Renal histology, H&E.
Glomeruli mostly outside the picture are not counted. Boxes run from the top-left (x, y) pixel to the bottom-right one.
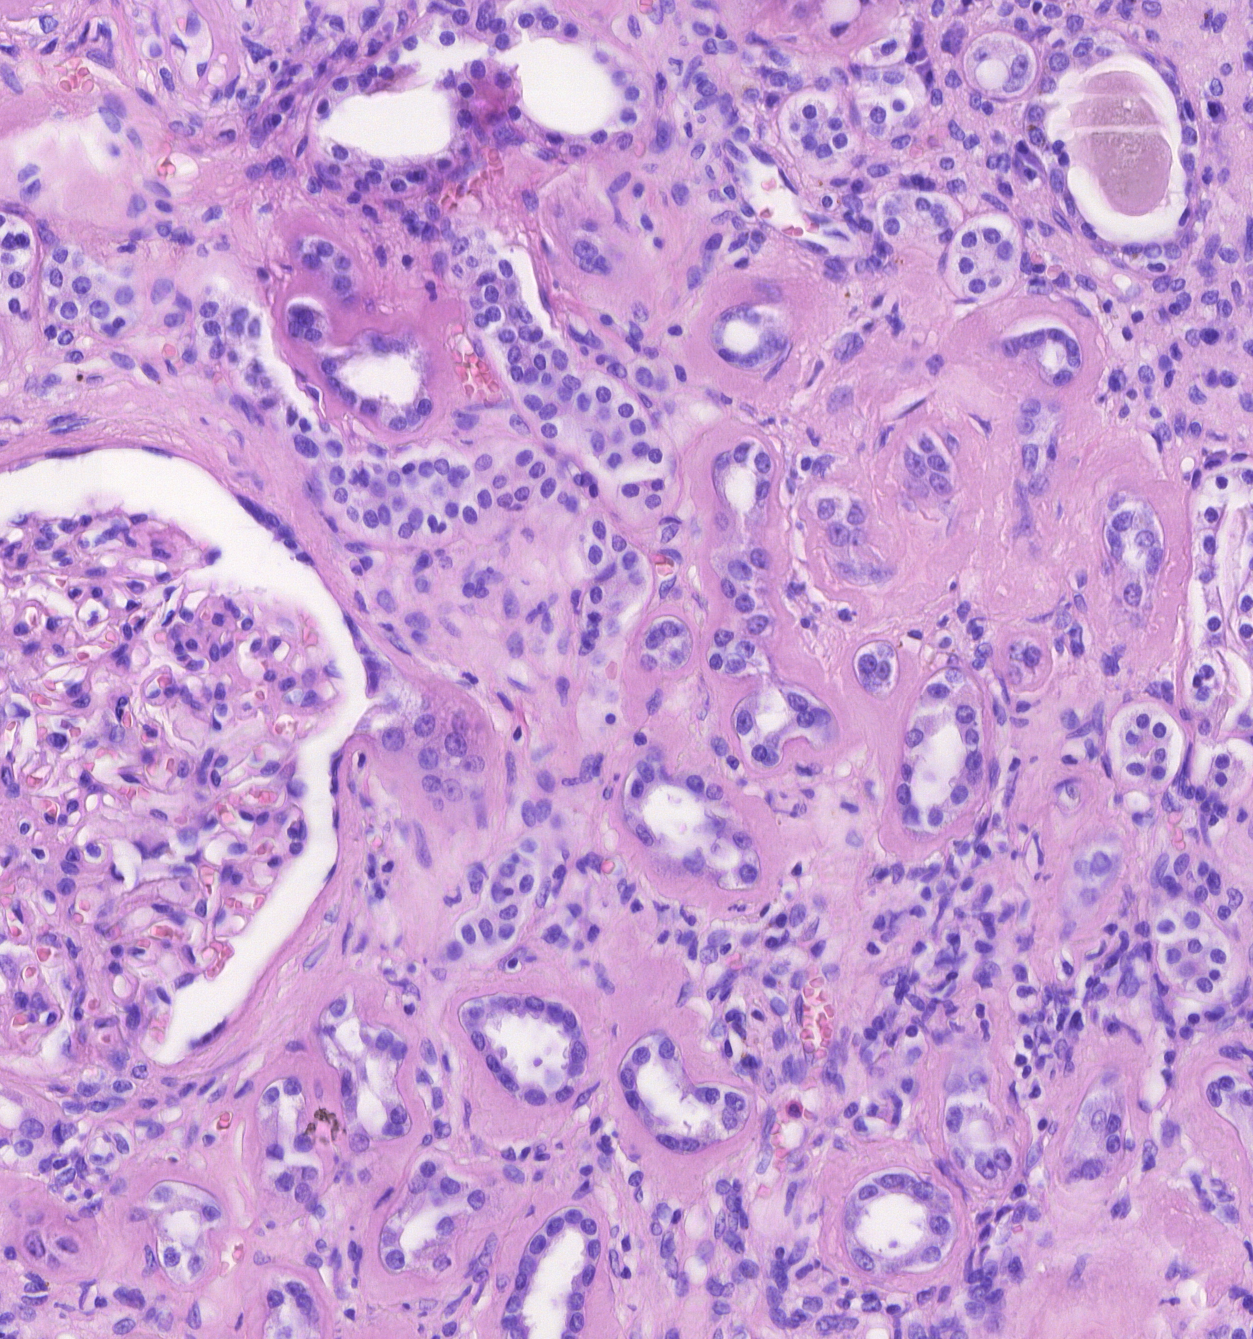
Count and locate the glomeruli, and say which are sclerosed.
One normal glomerulus.
Normal:
- (0, 420) to (392, 1075) (cut by the edge)